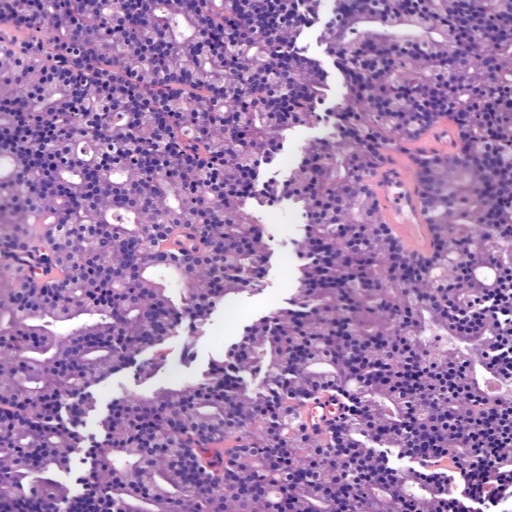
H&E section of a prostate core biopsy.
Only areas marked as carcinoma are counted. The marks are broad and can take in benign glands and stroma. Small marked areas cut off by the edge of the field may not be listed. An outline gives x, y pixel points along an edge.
Prostatic adenocarcinoma, Gleason pattern 4 in about 50% of the tissue.
Cribriform glands are present.
Pattern 4:
291,0 0,0 0,511 67,442 72,394 252,278 244,184 320,86 275,58
77,503 77,511 478,511 407,499 383,456 351,430 313,432 303,404 254,402 239,379 155,396 113,418 96,451 100,482